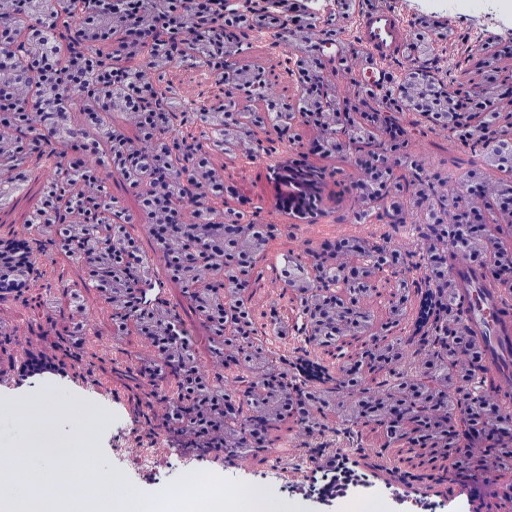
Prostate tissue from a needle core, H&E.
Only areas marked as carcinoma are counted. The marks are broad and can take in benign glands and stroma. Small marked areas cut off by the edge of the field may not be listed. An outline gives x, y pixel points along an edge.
Prostatic adenocarcinoma, Gleason pattern 5 in nearly all of the tissue.
Pattern 5:
0,0 0,356 85,365 206,459 511,511 511,39 365,0